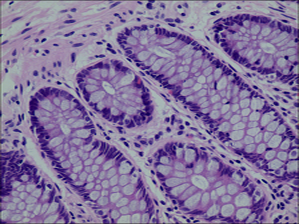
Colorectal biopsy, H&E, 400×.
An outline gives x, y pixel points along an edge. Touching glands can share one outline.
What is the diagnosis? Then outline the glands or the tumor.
Benign colorectal glands without dysplasia.
Glands:
0,153 0,223 68,223 69,215 55,190 33,166 22,162 23,155 14,151
33,95 31,127 66,182 102,216 103,223 155,223 152,202 138,170 117,149 95,137 83,106 55,88 40,89
77,75 85,98 106,119 132,127 152,117 147,89 121,61 105,59
119,33 127,55 207,122 216,137 298,191 298,136 230,68 175,32 141,25
155,153 157,176 180,209 208,220 260,223 266,197 239,170 180,143 167,143
214,22 215,40 233,59 261,73 274,72 283,82 298,83 298,29 249,14